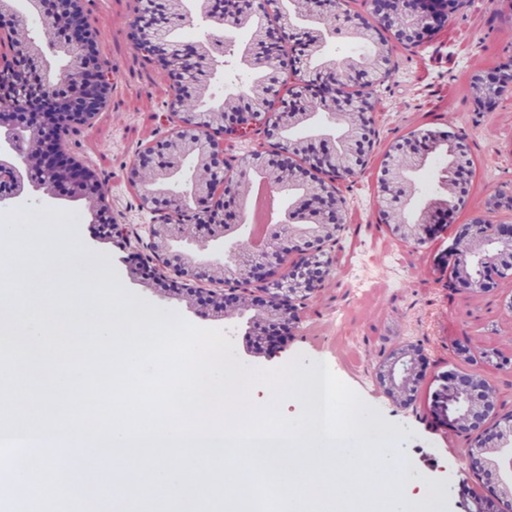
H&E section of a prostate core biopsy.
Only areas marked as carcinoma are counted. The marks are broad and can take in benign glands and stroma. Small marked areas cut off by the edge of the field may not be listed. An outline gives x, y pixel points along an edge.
Adenocarcinoma, Gleason pattern 3 in about 20% of the tissue.
Pattern 3:
(511, 46) (503, 60) (473, 74) (469, 119) (421, 126) (397, 140) (378, 161) (372, 193) (379, 221) (405, 250) (422, 250) (462, 223) (434, 261) (436, 272) (462, 293) (499, 289) (504, 294) (501, 309) (464, 338) (446, 336) (437, 362) (421, 347) (398, 344) (375, 364) (386, 405) (421, 413) (459, 443) (466, 469) (460, 503) (467, 511) (511, 511) (511, 410) (500, 412) (498, 388) (481, 372) (511, 369) (511, 158) (491, 189) (480, 177) (484, 130) (511, 101)